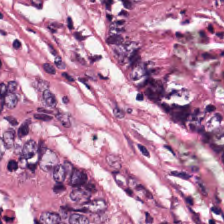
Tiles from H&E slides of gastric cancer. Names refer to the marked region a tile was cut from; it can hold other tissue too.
Region of tumor epithelium.
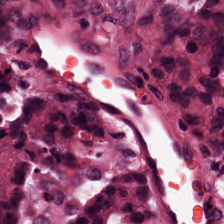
Region of tumor epithelium.
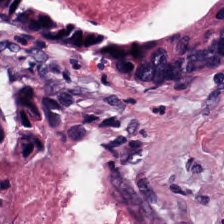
Region of tumor epithelium.
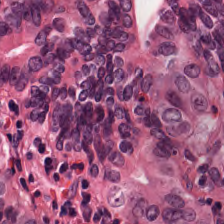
Region of tumor epithelium.